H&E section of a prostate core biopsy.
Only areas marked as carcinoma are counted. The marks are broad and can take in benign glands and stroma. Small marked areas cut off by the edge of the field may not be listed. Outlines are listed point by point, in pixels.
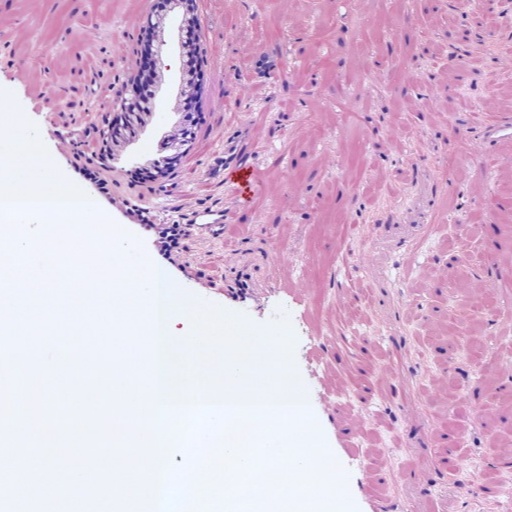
No carcinoma. Benign prostate.